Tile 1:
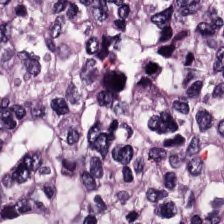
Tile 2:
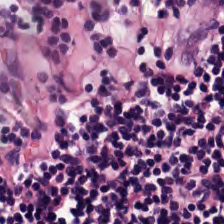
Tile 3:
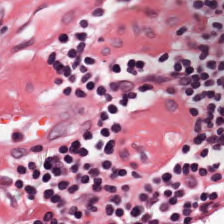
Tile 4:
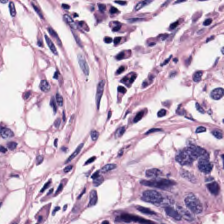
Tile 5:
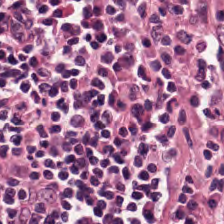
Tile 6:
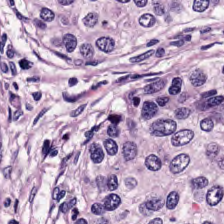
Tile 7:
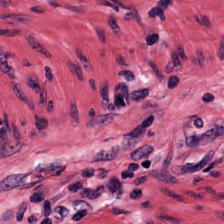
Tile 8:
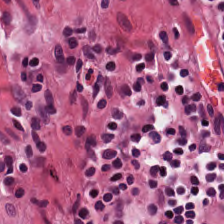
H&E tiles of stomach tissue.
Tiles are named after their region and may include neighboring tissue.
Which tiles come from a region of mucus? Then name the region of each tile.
None of them.
Tile 1: tumor epithelium.
Tile 2: lymphocyte aggregate.
Tile 3: lymphocyte aggregate.
Tile 4: stroma.
Tile 5: lymphocyte aggregate.
Tile 6: tumor epithelium.
Tile 7: muscle.
Tile 8: lymphocyte aggregate.